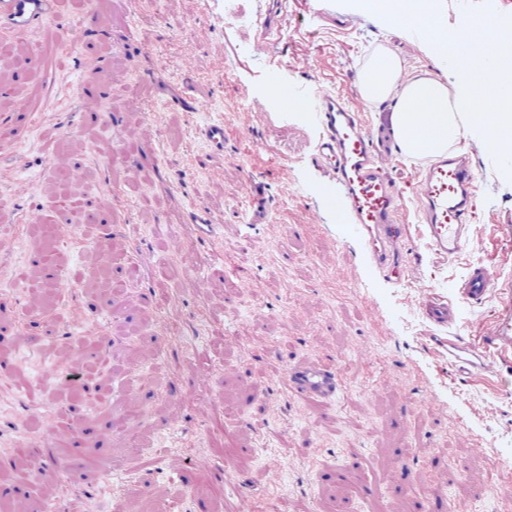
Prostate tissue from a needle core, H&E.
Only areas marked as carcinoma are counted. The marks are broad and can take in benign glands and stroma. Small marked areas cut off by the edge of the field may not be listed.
No carcinoma. Benign prostate.